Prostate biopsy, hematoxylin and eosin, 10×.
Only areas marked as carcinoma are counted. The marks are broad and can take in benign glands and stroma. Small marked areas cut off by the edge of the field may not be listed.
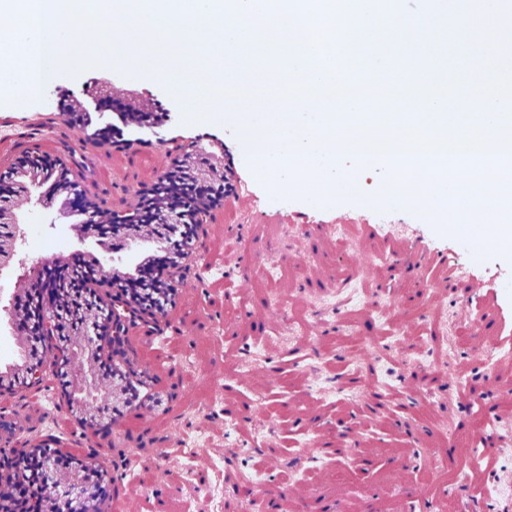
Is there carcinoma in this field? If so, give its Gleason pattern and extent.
No carcinoma. Benign prostate.